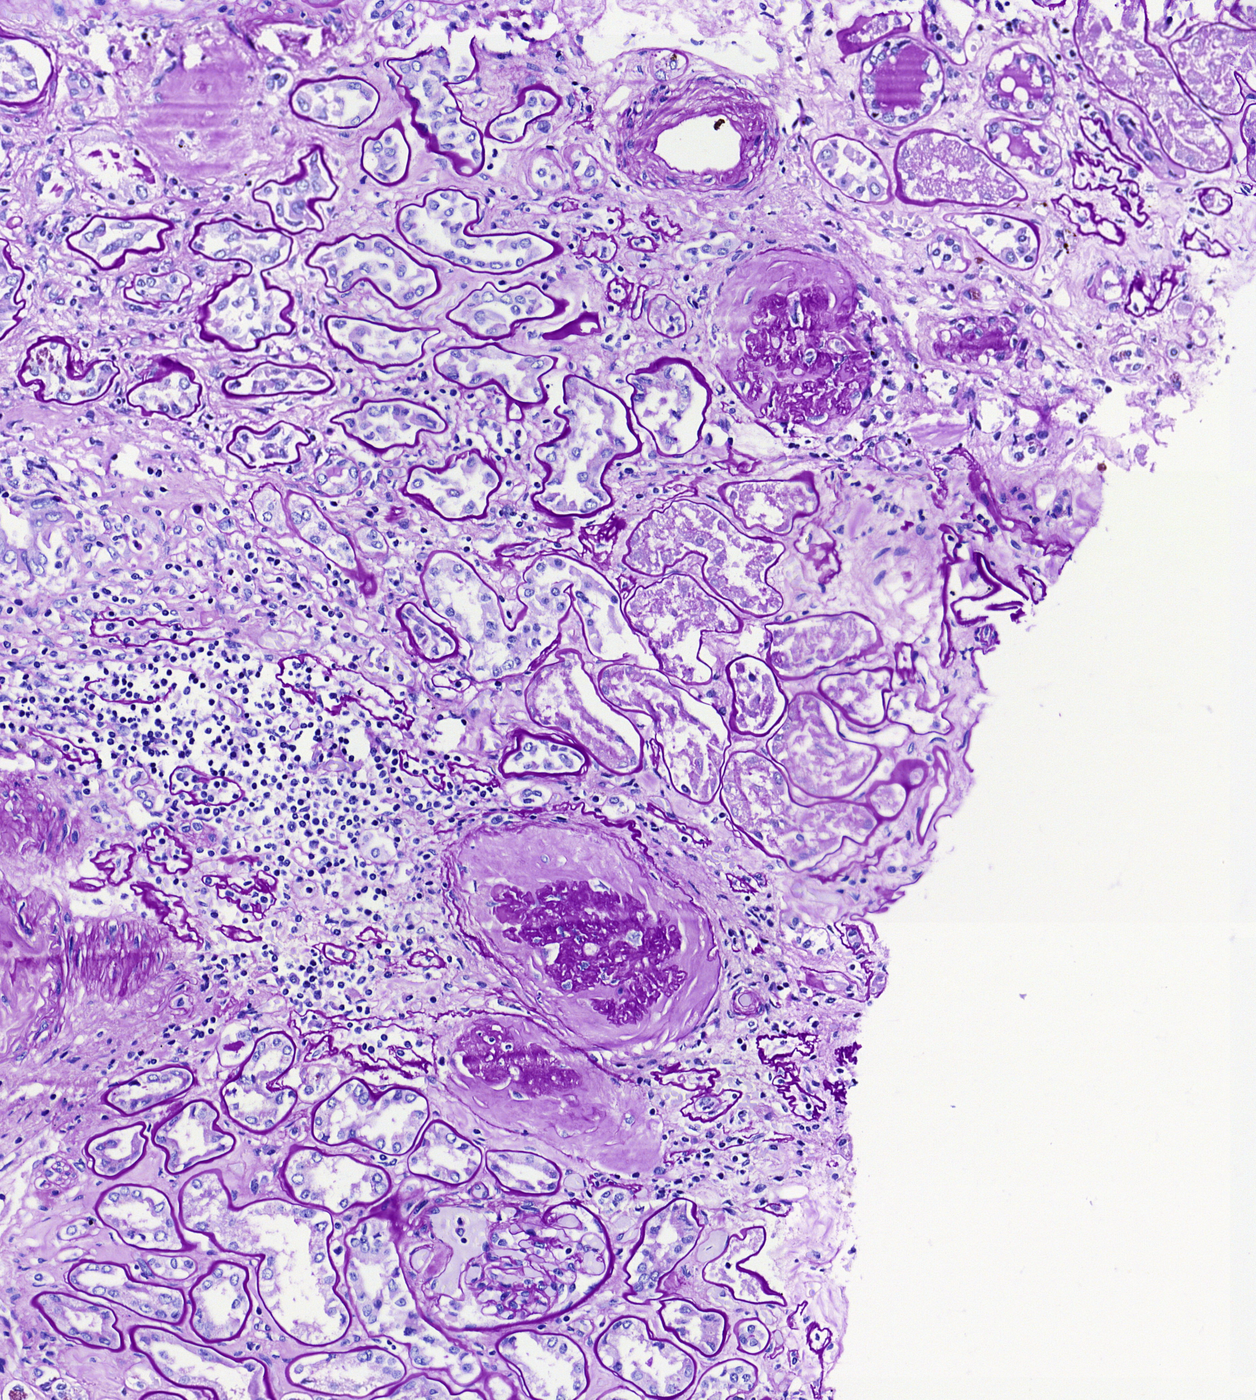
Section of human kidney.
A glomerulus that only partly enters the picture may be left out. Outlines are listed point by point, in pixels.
Normal glomerulus: 618,1223 563,1187 440,1191 390,1226 393,1289 435,1336 501,1337 554,1322 611,1286
Sclerosed glomerulus: 434,1022 431,1062 439,1094 500,1131 575,1153 607,1170 646,1175 667,1148 659,1112 639,1087 602,1066 575,1042 508,1012
Sclerosed glomerulus: 459,830 442,892 469,946 567,1025 630,1047 693,1025 723,970 713,908 676,856 584,805
Sclerosed glomerulus: 751,246 718,269 703,301 699,343 716,379 775,429 811,438 847,423 873,395 878,358 853,281 825,256
4 glomeruli: 1 normal and 3 sclerosed.